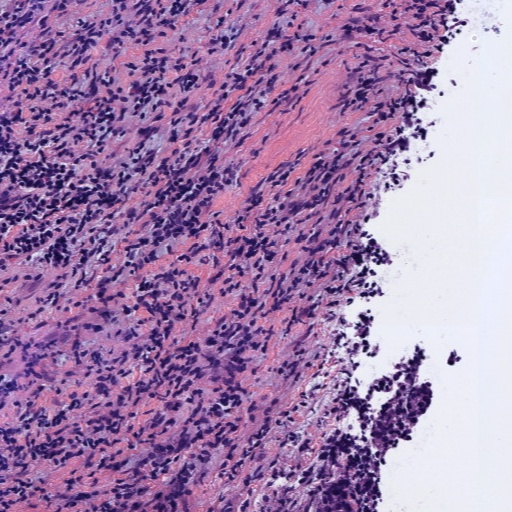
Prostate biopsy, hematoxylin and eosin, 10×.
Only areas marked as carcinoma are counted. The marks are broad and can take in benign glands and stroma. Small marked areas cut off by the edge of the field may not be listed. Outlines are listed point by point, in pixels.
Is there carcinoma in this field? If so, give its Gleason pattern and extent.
Yes: adenocarcinoma, Gleason pattern 5.
Pattern 5 in about 60% of the tissue.
Pattern 5:
215,0 26,0 0,16 0,509 30,479 109,463 273,382 331,319 351,237 339,194 179,183 224,55